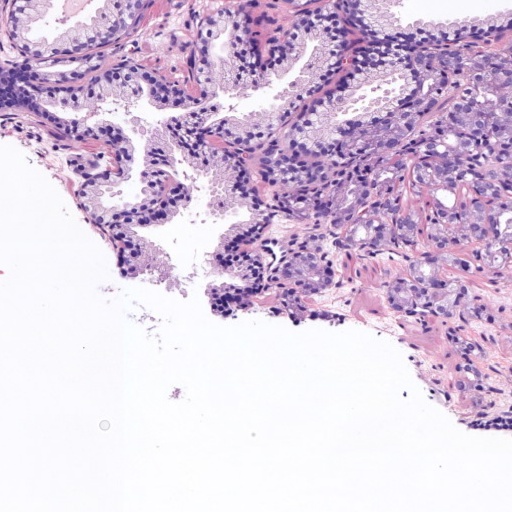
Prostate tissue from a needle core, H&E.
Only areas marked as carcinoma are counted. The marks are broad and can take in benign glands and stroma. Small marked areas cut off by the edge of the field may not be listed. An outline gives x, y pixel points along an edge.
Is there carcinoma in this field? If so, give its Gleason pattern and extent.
Yes: adenocarcinoma, Gleason pattern 4.
Pattern 4 in about 35% of the tissue.
Cribriform pattern: absent.
Pattern 4:
510,38 482,57 441,53 392,122 346,148 268,273 274,305 313,323 400,309 462,421 511,414